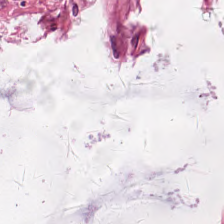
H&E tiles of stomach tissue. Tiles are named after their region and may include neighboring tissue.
Region of mucus.
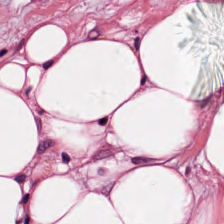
Region of adipose tissue.